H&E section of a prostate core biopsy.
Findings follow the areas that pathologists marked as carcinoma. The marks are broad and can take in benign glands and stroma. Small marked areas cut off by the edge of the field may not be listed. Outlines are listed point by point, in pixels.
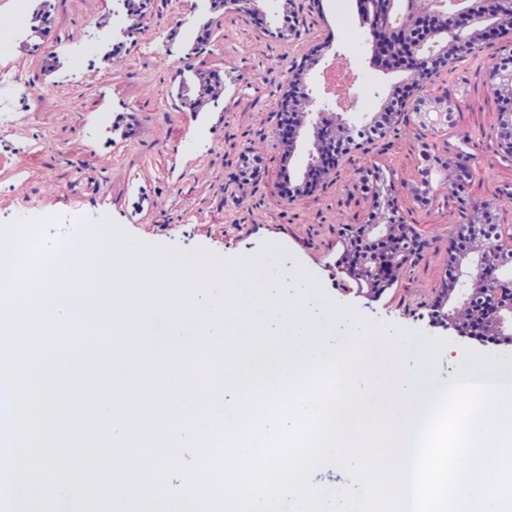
Adenocarcinoma of the prostate, Gleason pattern 4 in about 60% of the tissue.
Pattern 4:
156,0 80,0 76,31 54,48 51,60 28,82 25,98 38,111 55,115 85,98 106,94 148,43
182,0 165,91 169,115 192,135 221,119 212,64 230,30 255,60 294,52 293,107 276,128 263,209 276,226 310,221 324,173 365,200 317,266 329,287 362,307 399,302 402,274 429,238 446,260 417,316 461,341 511,340 511,0 352,0 365,68 387,78 359,121 361,73 337,48 326,0 279,0 278,18 263,0